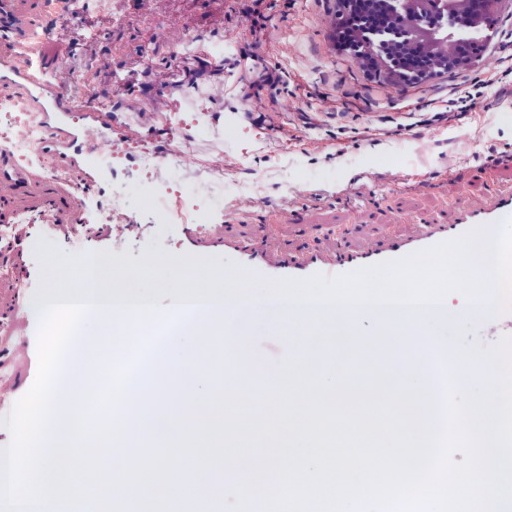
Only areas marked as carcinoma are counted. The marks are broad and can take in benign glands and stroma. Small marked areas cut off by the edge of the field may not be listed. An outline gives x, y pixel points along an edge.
Prostate biopsy, hematoxylin and eosin, 10×.
Diagnosis: prostatic adenocarcinoma
Gleason pattern 4: about 10% of the tissue
Pattern 4:
326,44 349,52 371,84 396,92 420,88 479,64 501,31 511,0 336,0